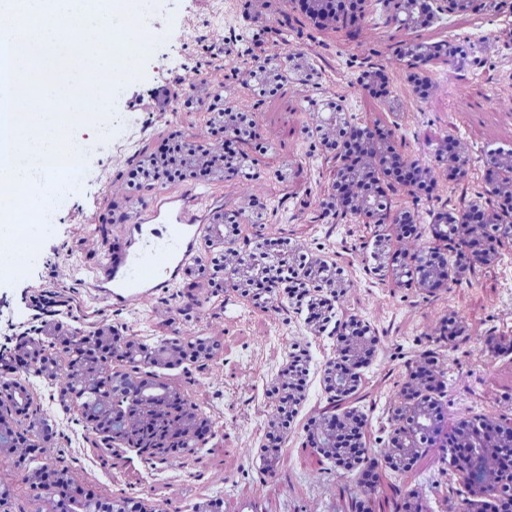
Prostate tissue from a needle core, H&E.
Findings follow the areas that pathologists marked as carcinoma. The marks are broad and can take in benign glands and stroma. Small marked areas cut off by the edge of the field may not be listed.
Diagnosis: prostatic adenocarcinoma
Gleason pattern 4: nearly all of the tissue